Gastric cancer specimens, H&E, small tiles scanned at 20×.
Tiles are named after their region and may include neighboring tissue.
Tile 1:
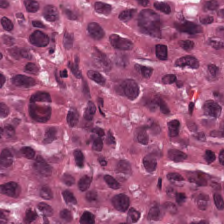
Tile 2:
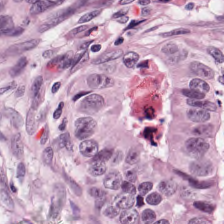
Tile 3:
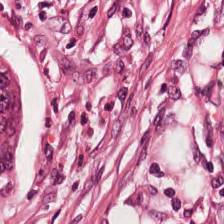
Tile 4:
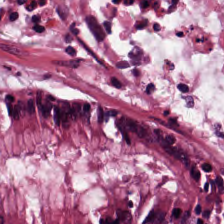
Tile 1: tumor epithelium.
Tile 2: tumor epithelium.
Tile 3: stroma.
Tile 4: normal mucosa.